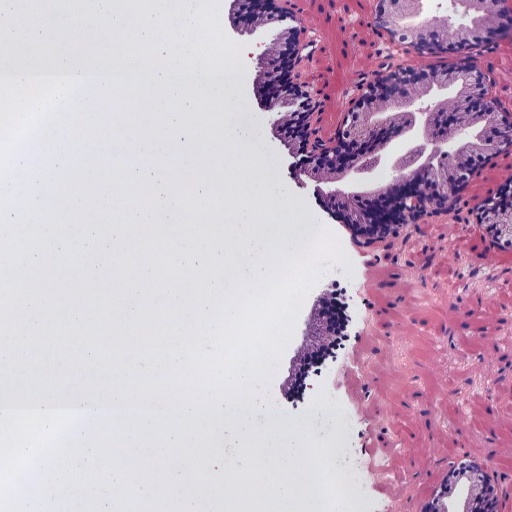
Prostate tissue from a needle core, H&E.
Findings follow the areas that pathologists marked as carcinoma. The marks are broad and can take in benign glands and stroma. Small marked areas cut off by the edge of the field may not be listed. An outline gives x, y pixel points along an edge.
Benign prostatic tissue; no carcinoma.